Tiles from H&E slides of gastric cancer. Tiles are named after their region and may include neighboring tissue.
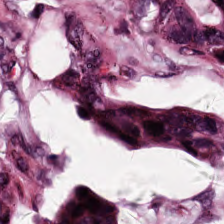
Tissue type: tumor epithelium.
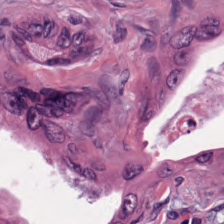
Tissue type: tumor epithelium.
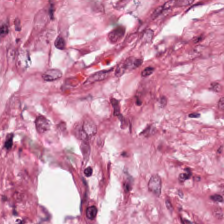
Tissue type: stroma.
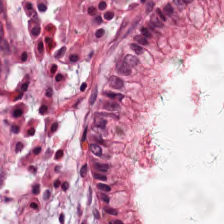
Tissue type: normal mucosa.
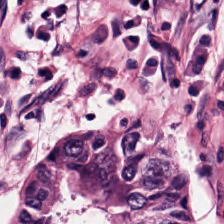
Tissue type: tumor epithelium.
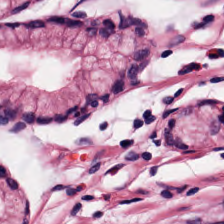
Tissue type: normal mucosa.